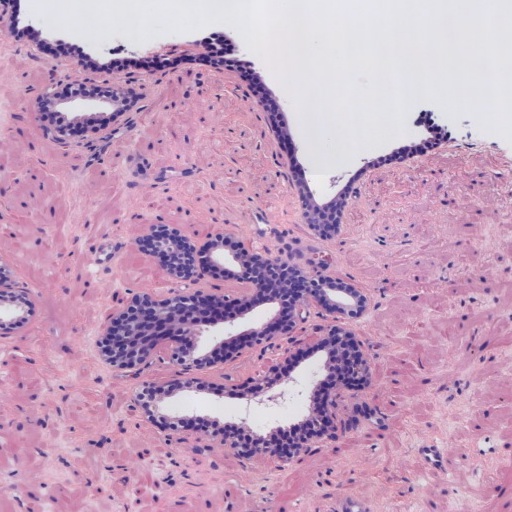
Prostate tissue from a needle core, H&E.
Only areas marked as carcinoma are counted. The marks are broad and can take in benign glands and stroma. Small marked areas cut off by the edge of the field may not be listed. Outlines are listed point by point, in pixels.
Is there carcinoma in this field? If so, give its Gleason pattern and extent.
Benign prostatic tissue; no carcinoma.